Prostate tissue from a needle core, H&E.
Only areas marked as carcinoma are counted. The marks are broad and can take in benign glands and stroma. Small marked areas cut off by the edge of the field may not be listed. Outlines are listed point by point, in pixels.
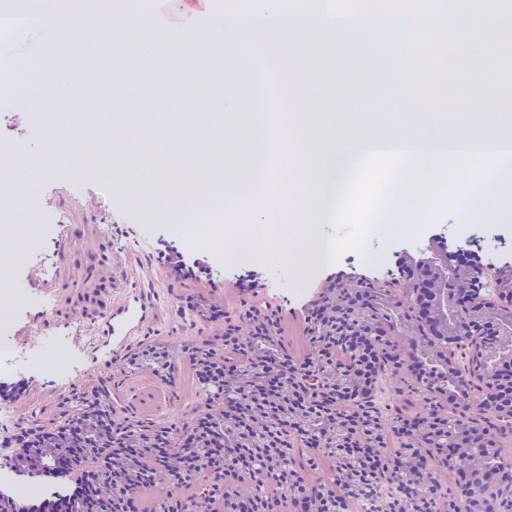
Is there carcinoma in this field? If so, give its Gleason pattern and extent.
Yes: adenocarcinoma, Gleason pattern 4.
Pattern 4 in about 75% of the tissue.
No cribriform glands.
Pattern 4:
(2, 434) (18, 469) (119, 476) (89, 511) (511, 511) (511, 278) (300, 309) (257, 278) (166, 270) (166, 319) (132, 355) (189, 404) (71, 396)